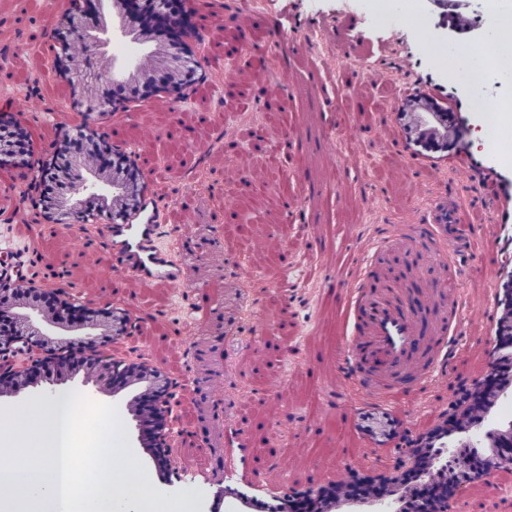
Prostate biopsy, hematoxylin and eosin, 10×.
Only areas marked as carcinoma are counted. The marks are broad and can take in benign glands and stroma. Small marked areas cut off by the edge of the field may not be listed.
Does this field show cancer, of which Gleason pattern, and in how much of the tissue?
Benign prostatic tissue; no carcinoma.